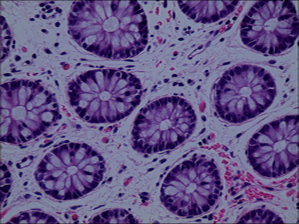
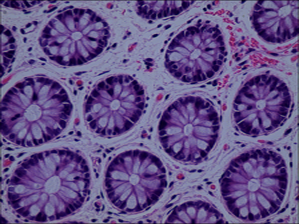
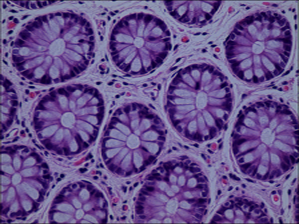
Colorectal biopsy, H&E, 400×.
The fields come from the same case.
The tissue shows benign colorectal glands without dysplasia.